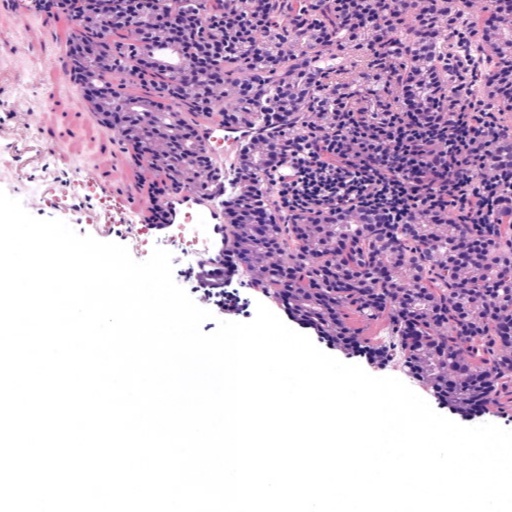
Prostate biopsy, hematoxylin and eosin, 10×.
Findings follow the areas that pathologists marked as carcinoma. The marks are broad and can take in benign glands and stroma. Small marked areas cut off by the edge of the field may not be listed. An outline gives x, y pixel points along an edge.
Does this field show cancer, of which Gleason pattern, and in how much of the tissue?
Yes: prostatic adenocarcinoma, Gleason pattern 4.
Pattern 4 in about 80% of the tissue.
Cribriform pattern: absent.
Pattern 4:
(16, 0) (85, 115) (260, 284) (511, 419) (511, 0)